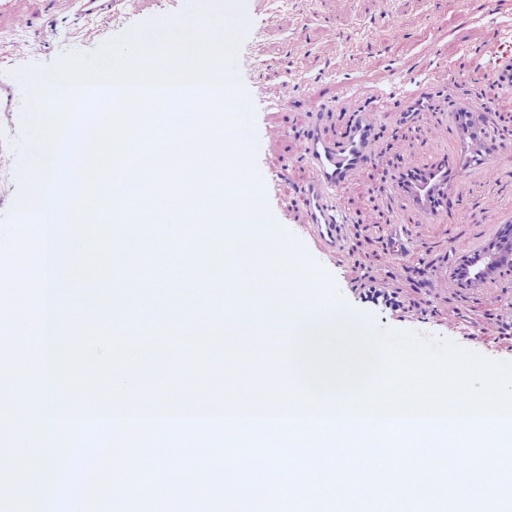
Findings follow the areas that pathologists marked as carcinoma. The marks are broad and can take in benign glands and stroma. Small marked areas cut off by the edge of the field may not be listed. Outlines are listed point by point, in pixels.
H&E section of a prostate core biopsy.
Benign prostatic tissue; no carcinoma.